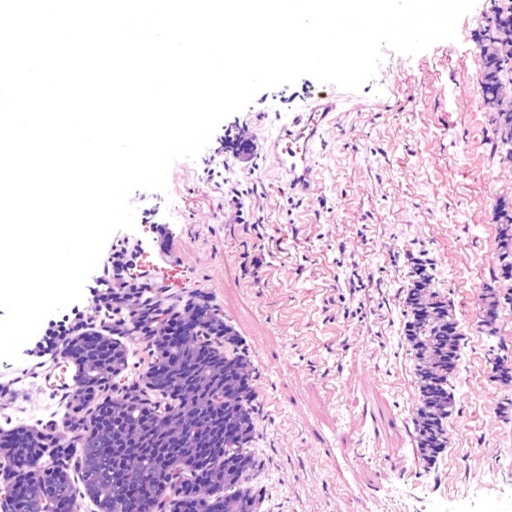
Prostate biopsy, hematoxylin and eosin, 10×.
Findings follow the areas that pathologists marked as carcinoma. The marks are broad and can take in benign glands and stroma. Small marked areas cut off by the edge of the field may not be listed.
Adenocarcinoma of the prostate, Gleason pattern 5 in about 35% of the tissue.